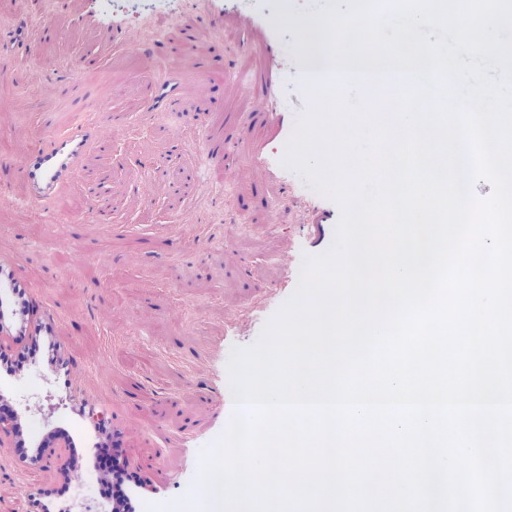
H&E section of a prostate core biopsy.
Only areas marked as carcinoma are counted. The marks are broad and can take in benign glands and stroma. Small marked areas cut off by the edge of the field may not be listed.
Benign prostatic tissue; no carcinoma.